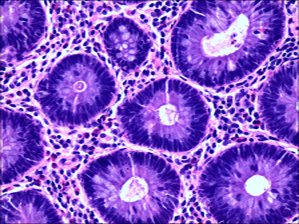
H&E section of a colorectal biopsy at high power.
The findings are those of low-grade dysplasia (intraepithelial neoplasia).